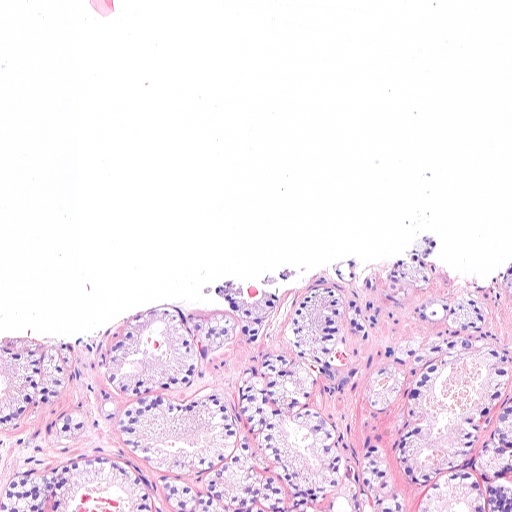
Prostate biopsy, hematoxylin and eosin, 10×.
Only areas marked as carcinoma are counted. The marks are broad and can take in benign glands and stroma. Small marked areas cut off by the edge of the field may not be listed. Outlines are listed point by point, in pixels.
Diagnosis: adenocarcinoma of the prostate
Gleason pattern 3: about 85% of the tissue
Pattern 3:
511,335 479,299 425,323 321,281 255,319 159,308 0,428 0,511 432,511 444,483 511,511